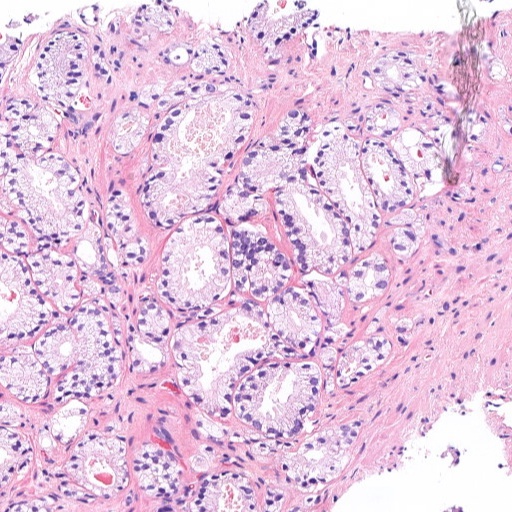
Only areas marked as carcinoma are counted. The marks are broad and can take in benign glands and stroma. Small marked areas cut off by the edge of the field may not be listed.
H&E section of a prostate core biopsy.
Prostatic adenocarcinoma, Gleason pattern 3 in about 70% of the tissue.